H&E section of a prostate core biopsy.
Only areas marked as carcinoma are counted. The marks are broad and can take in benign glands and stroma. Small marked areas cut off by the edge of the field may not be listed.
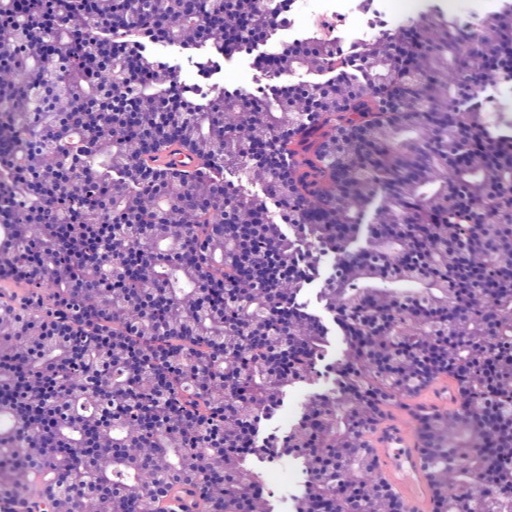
Diagnosis: adenocarcinoma of the prostate
Gleason pattern 4: about 50% of the tissue
Cribriform glands are present.